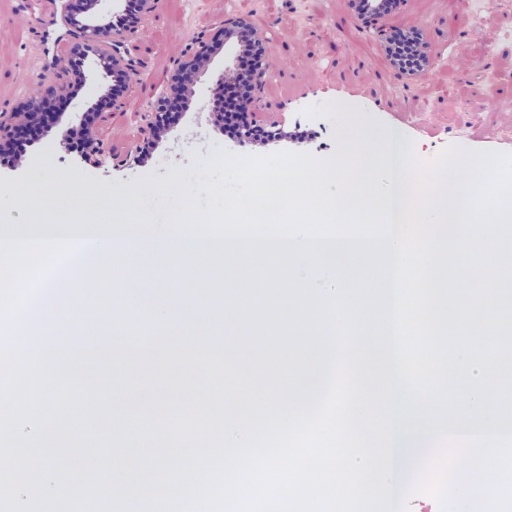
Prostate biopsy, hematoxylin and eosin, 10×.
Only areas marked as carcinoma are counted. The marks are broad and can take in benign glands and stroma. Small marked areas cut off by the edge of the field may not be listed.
Benign prostatic tissue; no carcinoma.